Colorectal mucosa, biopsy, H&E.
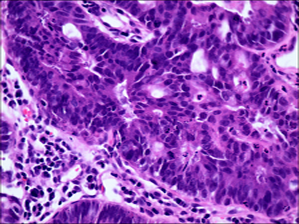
Diagnosis: colorectal adenocarcinoma.